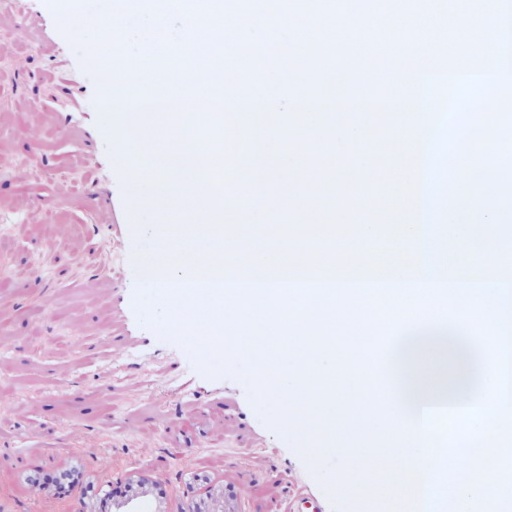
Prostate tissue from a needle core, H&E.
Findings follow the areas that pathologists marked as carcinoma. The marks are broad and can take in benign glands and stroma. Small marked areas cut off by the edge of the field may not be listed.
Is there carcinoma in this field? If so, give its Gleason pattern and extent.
Yes: prostatic adenocarcinoma, Gleason pattern 3.
Pattern 3 in under 5% of the tissue.